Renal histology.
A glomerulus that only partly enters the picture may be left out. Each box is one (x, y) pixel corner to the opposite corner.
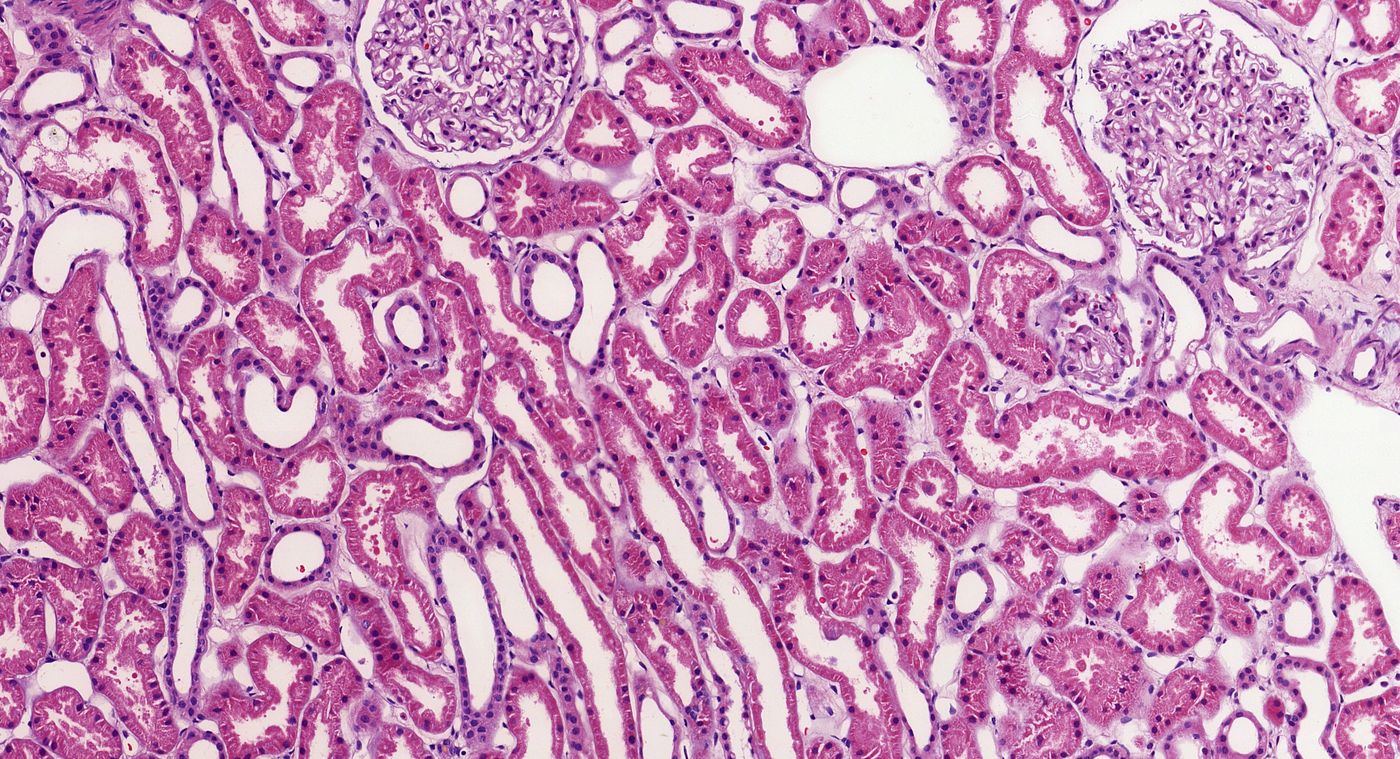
Non-sclerosed glomerulus: (347, 0) to (587, 171) (cut by the edge)
Non-sclerosed glomerulus: (1046, 283) to (1162, 401)
Non-sclerosed glomerulus: (1074, 0) to (1339, 270) (cut by the edge)
3 glomeruli, none sclerotic.